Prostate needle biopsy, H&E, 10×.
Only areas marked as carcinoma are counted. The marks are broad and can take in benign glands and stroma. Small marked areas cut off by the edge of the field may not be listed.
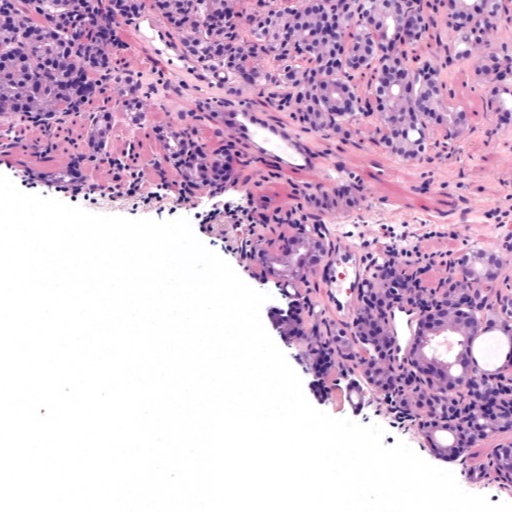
Prostatic adenocarcinoma, Gleason pattern 4 in about 55% of the tissue.